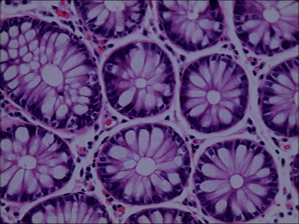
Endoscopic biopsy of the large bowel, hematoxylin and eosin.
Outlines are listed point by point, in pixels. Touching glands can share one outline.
The tissue shows benign colorectal glands without dysplasia.
Crypts:
0,20 0,89 54,127 76,131 90,125 101,94 89,51 47,22
58,136 29,124 0,131 0,198 33,201 67,182 74,165 68,147
111,222 107,212 95,198 81,194 46,200 32,207 18,223
74,0 83,24 106,37 129,33 144,10 144,0
177,133 149,123 122,130 110,139 98,163 98,173 107,190 117,199 132,204 157,203 178,195 190,167 187,150
134,42 112,53 103,67 107,99 121,114 147,116 172,97 174,77 167,55 157,45
130,216 130,223 197,223 185,212 164,207 143,209
158,1 160,22 174,43 188,50 197,50 218,38 222,15 216,0
215,54 193,62 183,74 181,109 191,127 200,132 231,127 243,116 247,79 242,68
247,140 219,142 199,159 194,174 196,194 201,205 219,220 231,221 242,215 253,218 268,206 277,190 272,157
237,0 234,6 236,32 255,52 271,55 298,44 298,0
298,57 276,66 262,88 262,118 280,135 298,135